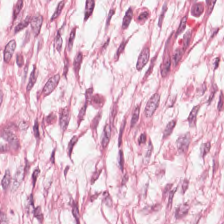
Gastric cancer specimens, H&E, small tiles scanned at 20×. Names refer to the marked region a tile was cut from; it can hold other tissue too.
Tissue type: stroma.
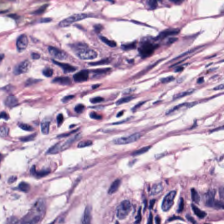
Tissue type: stroma.
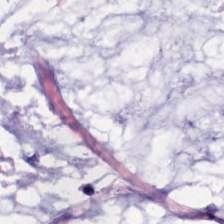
Tissue type: mucin.
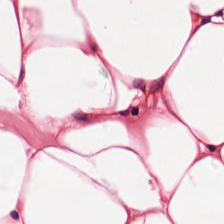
Tissue type: adipose tissue.
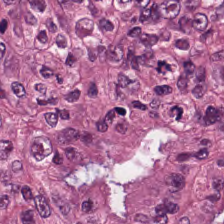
Tissue type: tumor epithelium.
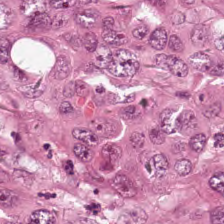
Tissue type: tumor epithelium.